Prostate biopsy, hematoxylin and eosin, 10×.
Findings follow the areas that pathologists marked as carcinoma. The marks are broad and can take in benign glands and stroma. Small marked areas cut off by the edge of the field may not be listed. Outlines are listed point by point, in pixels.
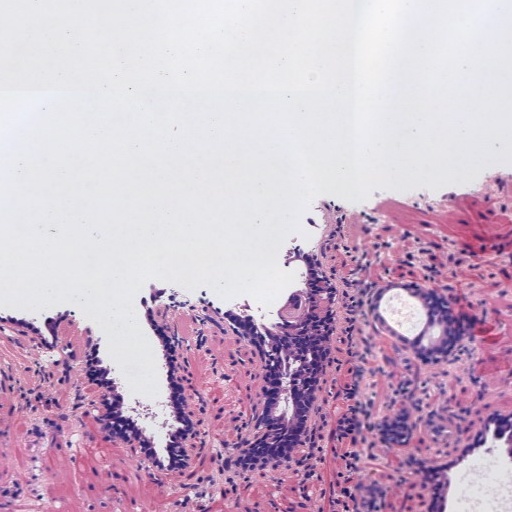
Benign prostatic tissue; no carcinoma.